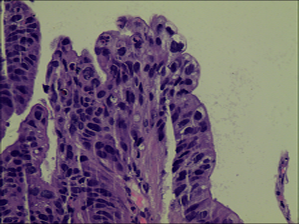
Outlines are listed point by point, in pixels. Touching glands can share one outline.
Colorectal biopsy, H&E, 400×.
This is high-grade intraepithelial neoplasia.
Glands:
(23, 0) (5, 0) (8, 69) (3, 71) (0, 59) (0, 139) (8, 125) (6, 120) (13, 113) (19, 114) (32, 94) (39, 59) (39, 23)
(163, 16) (149, 24) (119, 17) (116, 24) (131, 35) (100, 34) (95, 51) (104, 81) (88, 51) (79, 56) (68, 37) (60, 40) (43, 86) (58, 134) (52, 180) (40, 177) (47, 110) (36, 104) (18, 139) (0, 153) (0, 223) (130, 223) (125, 183) (139, 144) (163, 137) (168, 110) (176, 142) (175, 207) (189, 223) (243, 223) (210, 195) (212, 136) (205, 107) (191, 93) (199, 65) (182, 52) (182, 43) (170, 40) (173, 32)